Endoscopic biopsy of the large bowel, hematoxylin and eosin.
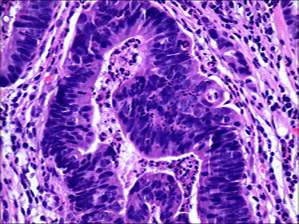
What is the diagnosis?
Adenocarcinoma.